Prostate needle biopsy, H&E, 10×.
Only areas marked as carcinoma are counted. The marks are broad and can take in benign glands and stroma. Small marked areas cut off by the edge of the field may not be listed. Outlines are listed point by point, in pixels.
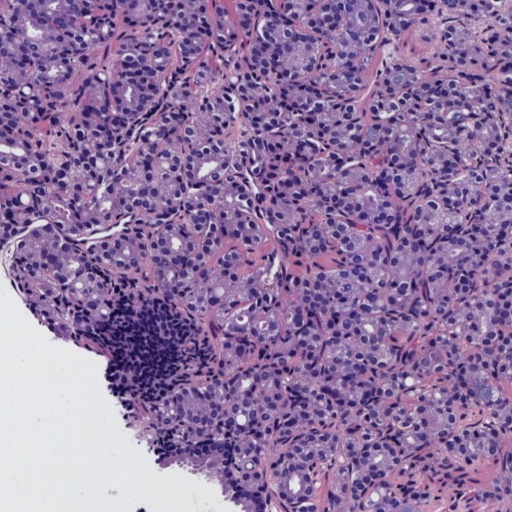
Adenocarcinoma, Gleason pattern 4 in about 85% of the tissue.
Pattern 4:
0,0 0,267 37,319 101,322 116,290 76,232 71,200 178,78 183,55 162,35 107,28 94,0
288,0 98,187 89,230 228,326 226,435 290,511 511,511 511,0